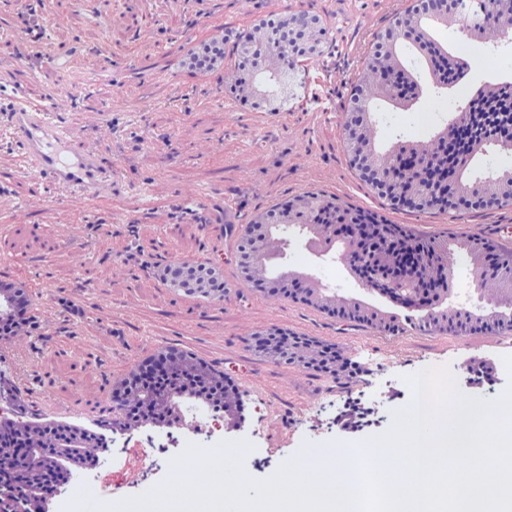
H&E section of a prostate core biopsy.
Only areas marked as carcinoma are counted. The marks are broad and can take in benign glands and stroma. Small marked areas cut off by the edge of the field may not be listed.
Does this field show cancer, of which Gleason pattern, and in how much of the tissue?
Yes: prostatic adenocarcinoma, Gleason pattern 4.
Pattern 4 in about 50% of the tissue.